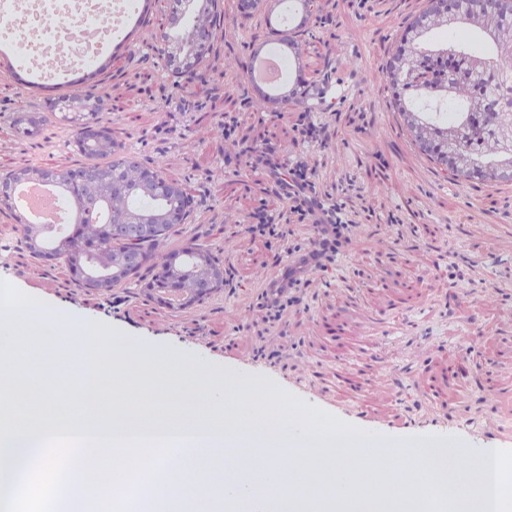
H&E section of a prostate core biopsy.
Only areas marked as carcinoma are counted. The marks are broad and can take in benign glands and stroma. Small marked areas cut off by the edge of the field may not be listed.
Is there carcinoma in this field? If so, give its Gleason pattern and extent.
Yes: adenocarcinoma, Gleason patterns 4 and 3.
Pattern 4 in about 25% and pattern 3 in about 15% of the tissue.
Cribriform glands are present.